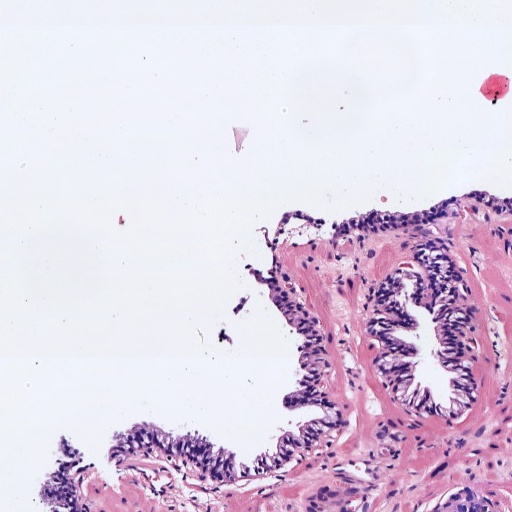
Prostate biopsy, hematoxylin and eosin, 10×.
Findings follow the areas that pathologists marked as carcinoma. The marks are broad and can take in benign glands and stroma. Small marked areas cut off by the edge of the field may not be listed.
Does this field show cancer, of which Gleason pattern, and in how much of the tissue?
No carcinoma. Benign prostate.